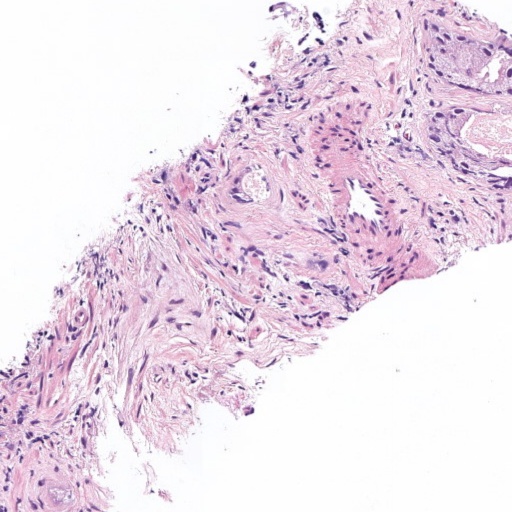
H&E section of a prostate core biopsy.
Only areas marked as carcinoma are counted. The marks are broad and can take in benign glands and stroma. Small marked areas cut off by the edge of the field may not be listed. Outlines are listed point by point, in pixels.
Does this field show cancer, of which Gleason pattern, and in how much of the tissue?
Yes: prostatic adenocarcinoma, Gleason pattern 3.
Pattern 3 in about 10% of the tissue.
Pattern 3:
428,8 411,24 419,148 454,188 500,200 511,193 511,40 480,38